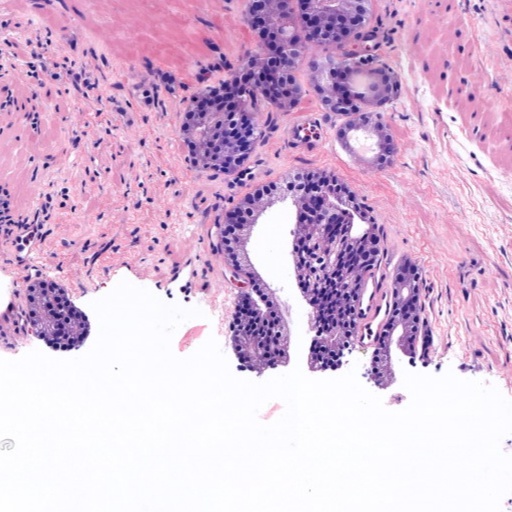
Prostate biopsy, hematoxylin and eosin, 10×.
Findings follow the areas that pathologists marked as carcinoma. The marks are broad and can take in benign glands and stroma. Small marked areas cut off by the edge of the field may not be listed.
Adenocarcinoma, Gleason pattern 4 in about 10% and pattern 3 in about 5% of the tissue.
No cribriform glands.